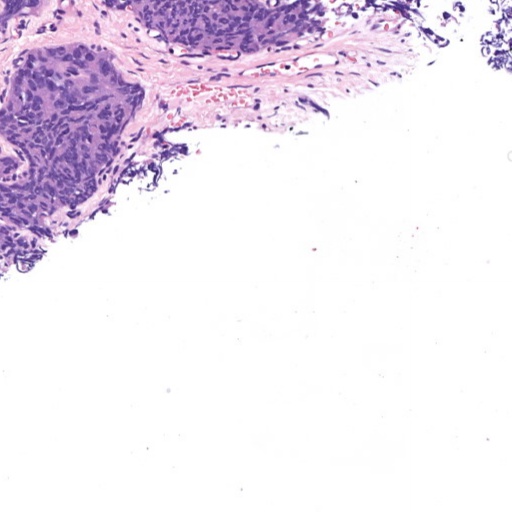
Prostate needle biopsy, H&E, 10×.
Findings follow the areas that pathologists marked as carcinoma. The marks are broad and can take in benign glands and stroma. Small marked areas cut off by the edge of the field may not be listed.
Prostatic adenocarcinoma, Gleason pattern 5 in about 50% of the tissue.